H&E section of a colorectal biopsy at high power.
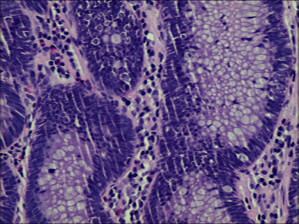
Diagnosis: low-grade intraepithelial neoplasia.